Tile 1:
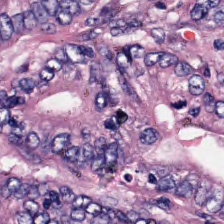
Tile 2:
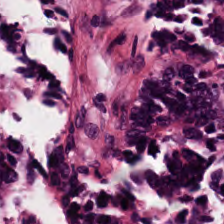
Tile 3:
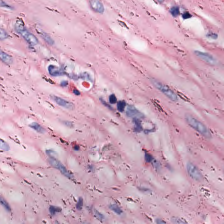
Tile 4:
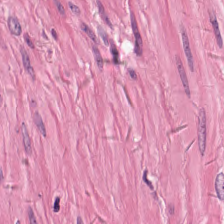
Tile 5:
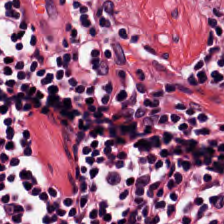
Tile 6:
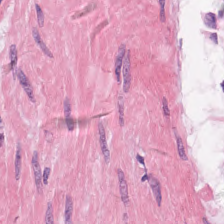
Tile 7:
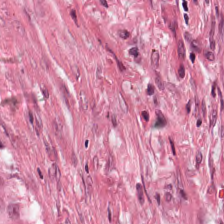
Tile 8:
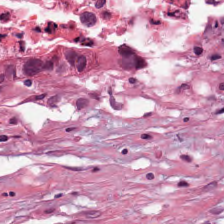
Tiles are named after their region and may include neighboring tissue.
H&E tiles of stomach tissue.
Tile 1: tumor epithelium.
Tile 2: tumor epithelium.
Tile 3: muscle.
Tile 4: muscle.
Tile 5: lymphocyte aggregate.
Tile 6: muscle.
Tile 7: stroma.
Tile 8: stroma.